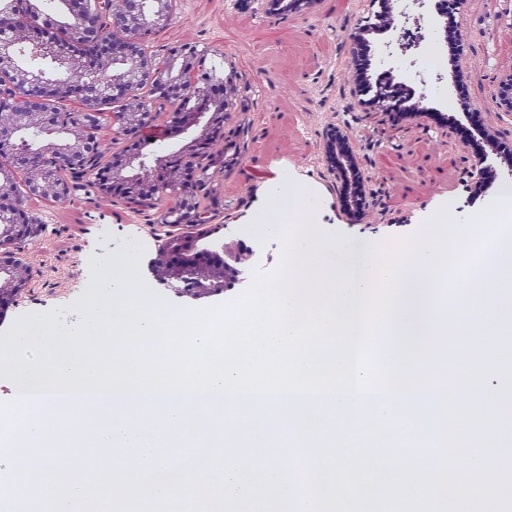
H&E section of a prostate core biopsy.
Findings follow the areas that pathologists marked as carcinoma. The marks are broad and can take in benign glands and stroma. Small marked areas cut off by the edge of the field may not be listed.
Adenocarcinoma, Gleason pattern 3 in about 50% of the tissue.